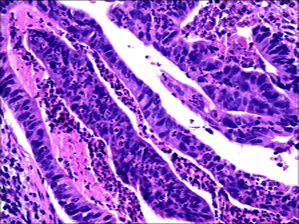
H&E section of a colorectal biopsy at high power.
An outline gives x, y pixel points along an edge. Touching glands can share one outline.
Tumor:
(0, 0) (0, 96) (15, 112) (15, 117) (33, 150) (41, 175) (59, 204) (78, 223) (115, 223) (115, 217) (82, 200) (55, 160) (49, 136) (41, 119) (40, 108) (36, 100) (24, 89) (8, 62) (3, 28) (5, 7) (9, 3) (25, 2) (45, 11) (48, 17) (55, 19) (73, 38) (96, 51) (130, 90) (150, 128) (158, 137) (207, 169) (231, 196) (246, 204) (288, 218) (298, 217) (298, 186) (287, 187) (262, 175) (249, 174) (243, 170) (236, 171) (233, 164) (178, 125) (162, 107) (159, 95) (134, 75) (113, 49) (99, 25) (82, 10) (68, 8) (58, 0)
(29, 29) (28, 48) (42, 61) (54, 81) (56, 92) (70, 109) (110, 147) (117, 176) (132, 187) (138, 184) (148, 206) (162, 218) (214, 223) (207, 202) (183, 183) (154, 148) (136, 133) (127, 115) (98, 78) (85, 50) (70, 48) (52, 32)
(107, 9) (107, 17) (117, 26) (127, 28) (145, 44) (151, 44) (194, 80) (214, 102) (220, 101) (228, 110) (244, 110) (253, 114) (237, 117) (230, 114) (219, 116) (215, 110) (206, 112) (203, 99) (193, 87) (171, 76) (160, 76) (174, 96) (228, 139) (269, 147) (274, 153) (289, 150) (298, 139) (298, 118) (274, 87) (291, 88) (298, 93) (298, 68) (292, 63) (293, 59) (286, 57) (288, 49) (280, 32) (271, 34) (264, 26) (253, 29) (253, 43) (276, 68) (276, 73) (244, 72) (237, 65) (214, 59) (216, 48) (210, 40) (188, 42) (184, 39) (179, 26) (197, 5) (197, 0) (126, 0)
Diagnosis: adenocarcinoma.